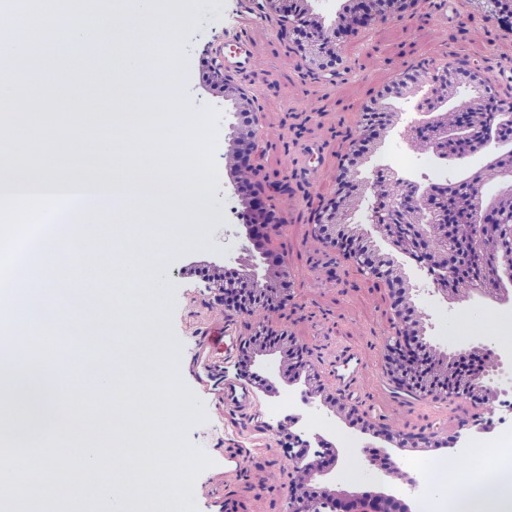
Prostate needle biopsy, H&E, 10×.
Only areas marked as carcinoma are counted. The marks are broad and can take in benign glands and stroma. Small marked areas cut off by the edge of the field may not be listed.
Benign prostatic tissue; no carcinoma.